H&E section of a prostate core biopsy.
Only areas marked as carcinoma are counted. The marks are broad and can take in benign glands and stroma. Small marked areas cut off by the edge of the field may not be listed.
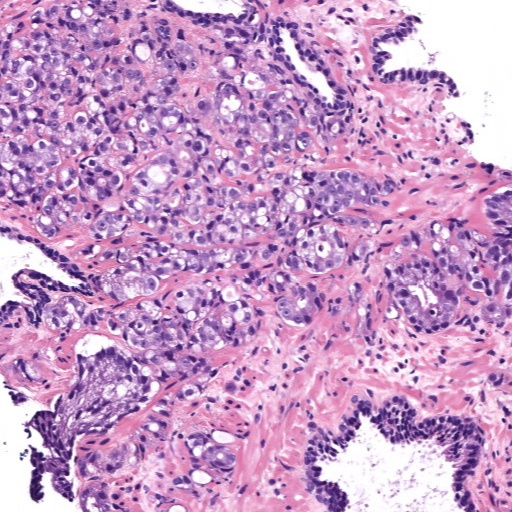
Diagnosis: adenocarcinoma
Gleason pattern 4: about 40% of the tissue
Cribriform pattern: absent.